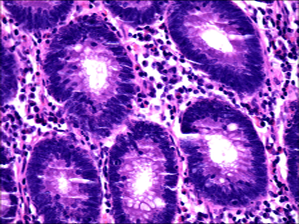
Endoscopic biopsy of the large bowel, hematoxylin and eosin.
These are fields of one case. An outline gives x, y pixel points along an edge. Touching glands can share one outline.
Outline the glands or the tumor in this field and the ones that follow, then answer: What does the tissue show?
Glands in the picture above:
0,44 0,104 6,102 11,97 15,96 16,79 12,72 14,66 13,55 8,50 4,49
0,145 0,223 10,223 16,206 16,198 12,194 15,191 12,157
3,0 11,18 34,31 55,25 66,16 72,0
37,143 26,180 38,213 45,216 44,223 95,223 100,181 92,161 57,136
93,14 76,17 55,34 43,69 48,92 99,134 131,114 130,99 139,89 117,38
106,0 110,10 117,14 121,19 130,20 141,25 150,24 154,20 154,15 159,12 160,8 167,1
136,121 108,151 115,223 172,223 176,200 171,188 178,173 171,140 157,124
175,0 168,18 170,34 192,66 238,92 258,86 262,54 245,13 231,0
196,102 181,123 187,134 180,144 188,155 190,181 215,204 247,205 267,181 263,146 250,119 215,99
294,103 295,115 289,124 290,127 286,130 284,139 289,169 289,188 294,195 298,196 298,102
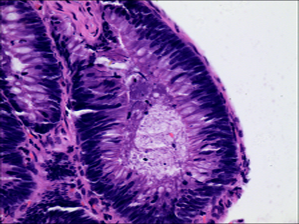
Glands in the picture above:
0,0 0,89 26,125 46,132 59,119 62,67 25,0
0,94 0,207 22,202 35,183 15,148 24,134
23,222 104,223 103,221 93,220 84,216 80,204 75,200 71,200 64,192 57,189 48,191 41,201 27,212 27,216
42,164 42,166 47,171 48,176 54,174 68,176 72,175 75,171 74,167 64,153 54,153 51,159 47,160
53,17 91,189 132,223 191,223 240,169 203,63 145,0 100,0 103,30 79,54
Low-grade intraepithelial neoplasia.